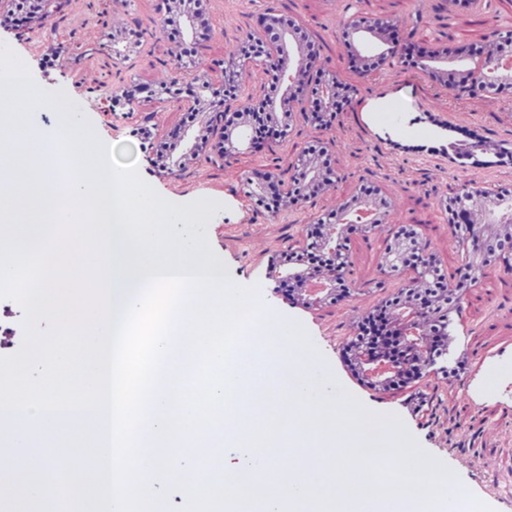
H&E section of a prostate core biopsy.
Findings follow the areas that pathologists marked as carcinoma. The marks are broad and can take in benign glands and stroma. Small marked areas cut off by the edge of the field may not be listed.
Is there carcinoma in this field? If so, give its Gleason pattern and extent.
Yes: adenocarcinoma of the prostate, Gleason pattern 4.
Pattern 4 in about 55% of the tissue.
No cribriform glands.